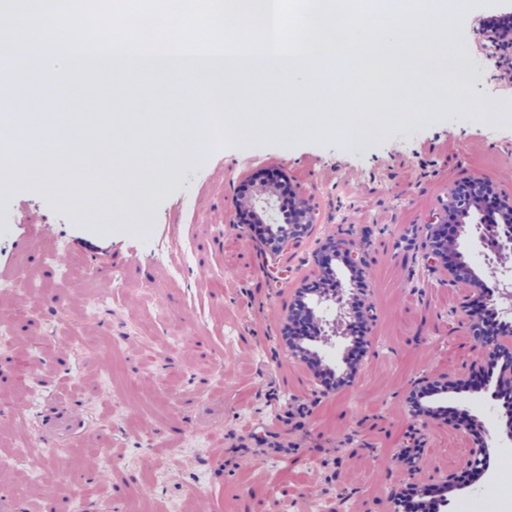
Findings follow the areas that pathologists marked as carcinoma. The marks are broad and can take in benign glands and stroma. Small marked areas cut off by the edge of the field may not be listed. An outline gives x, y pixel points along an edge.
Prostate tissue from a needle core, H&E.
Benign prostatic tissue; no carcinoma.